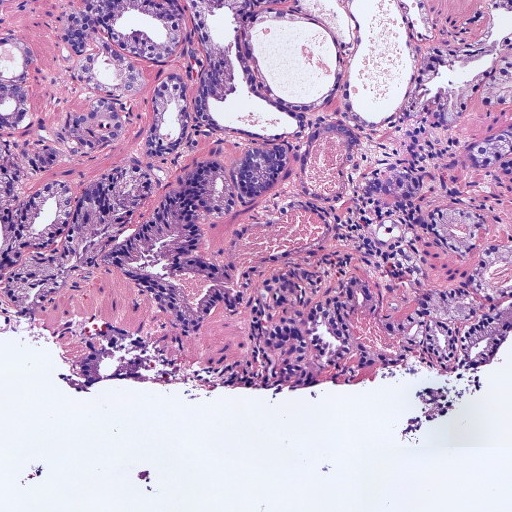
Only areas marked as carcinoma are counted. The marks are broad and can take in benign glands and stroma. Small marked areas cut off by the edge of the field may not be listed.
Prostate needle biopsy, H&E, 10×.
Adenocarcinoma of the prostate, Gleason pattern 3 in nearly all of the tissue.